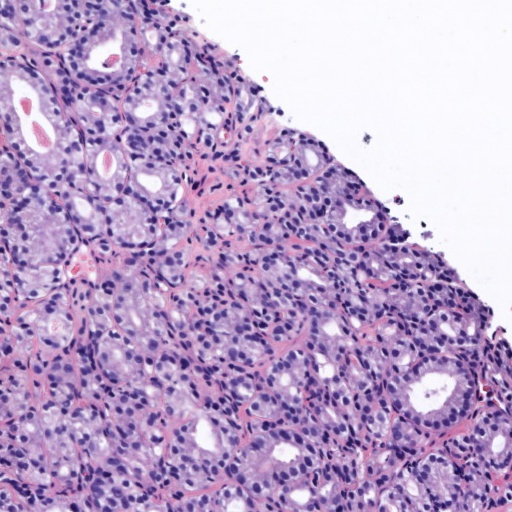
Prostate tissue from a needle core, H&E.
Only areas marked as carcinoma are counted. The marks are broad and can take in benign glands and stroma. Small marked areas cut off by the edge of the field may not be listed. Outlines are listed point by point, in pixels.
Adenocarcinoma of the prostate, Gleason pattern 4 in nearly all of the tissue.
No cribriform glands.
Pattern 4:
(0, 0) (0, 511) (385, 511) (511, 406) (467, 289) (128, 0)